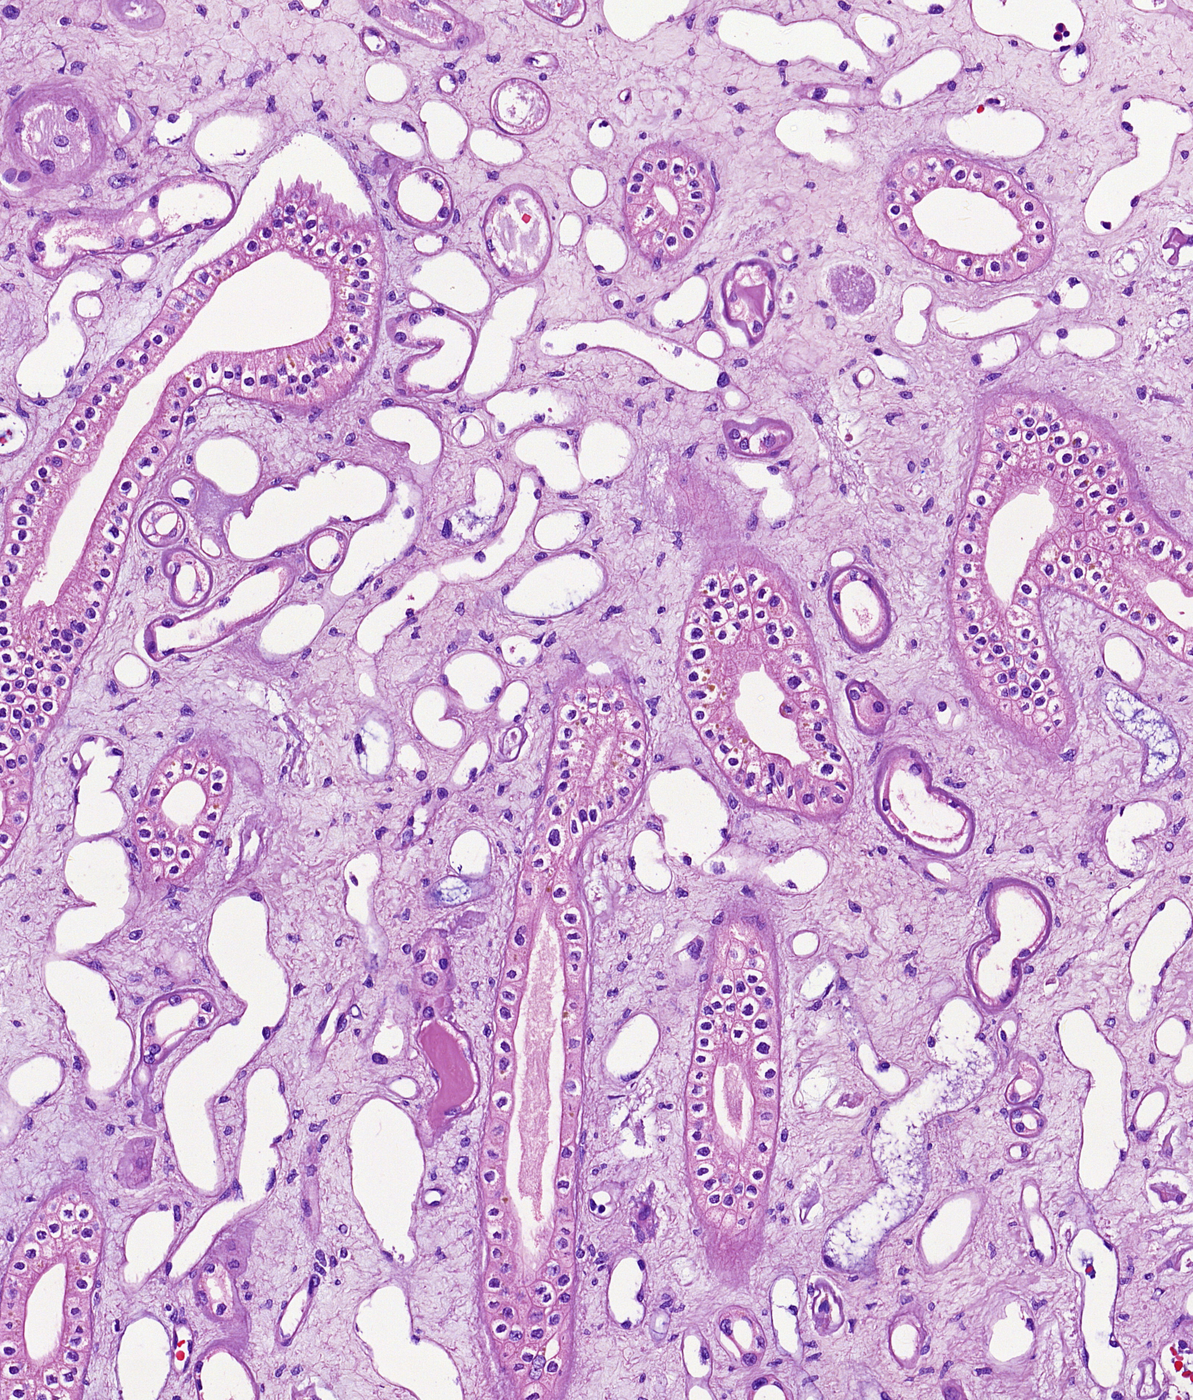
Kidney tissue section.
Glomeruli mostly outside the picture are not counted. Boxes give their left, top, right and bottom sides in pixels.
No glomeruli in this field.